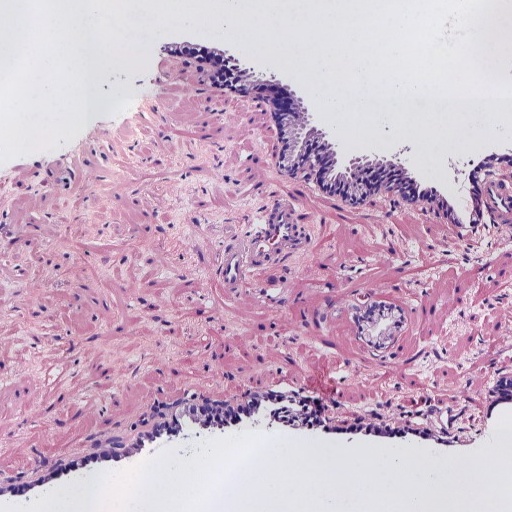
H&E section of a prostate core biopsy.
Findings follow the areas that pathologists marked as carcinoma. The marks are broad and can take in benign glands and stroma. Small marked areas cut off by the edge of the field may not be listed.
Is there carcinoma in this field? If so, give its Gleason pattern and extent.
No carcinoma. Benign prostate.